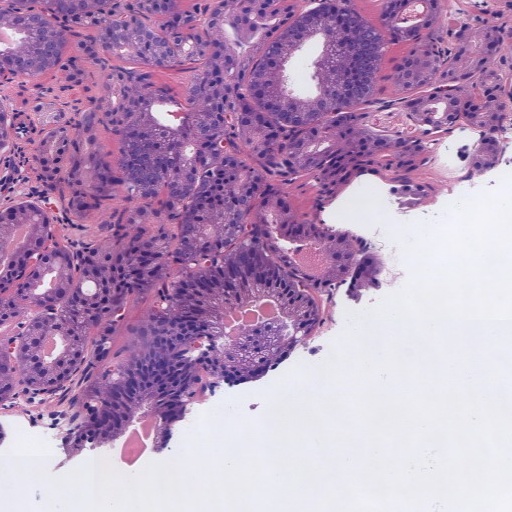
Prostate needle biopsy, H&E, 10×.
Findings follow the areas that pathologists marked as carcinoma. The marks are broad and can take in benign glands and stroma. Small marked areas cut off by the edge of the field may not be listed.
Diagnosis: adenocarcinoma of the prostate
Gleason pattern 3: about 90% of the tissue